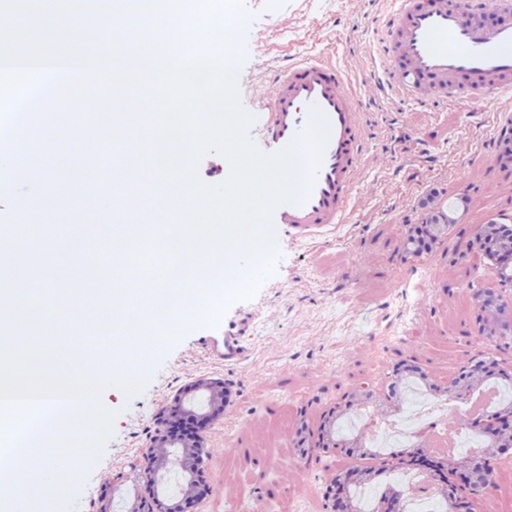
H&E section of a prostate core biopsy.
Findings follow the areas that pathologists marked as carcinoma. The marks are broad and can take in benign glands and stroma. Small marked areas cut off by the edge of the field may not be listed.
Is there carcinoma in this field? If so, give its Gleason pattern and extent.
Yes: prostatic adenocarcinoma, Gleason pattern 4.
Pattern 4 in about 35% of the tissue.